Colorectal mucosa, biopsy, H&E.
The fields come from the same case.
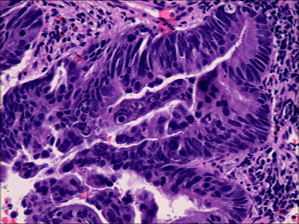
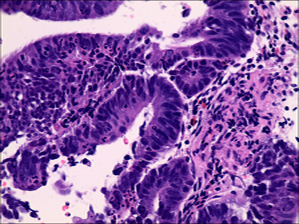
Impression: adenocarcinoma.